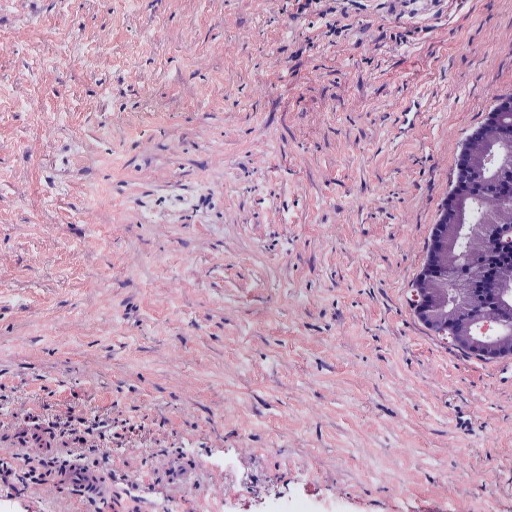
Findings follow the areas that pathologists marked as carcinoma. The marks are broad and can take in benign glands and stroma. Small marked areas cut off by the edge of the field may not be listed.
Prostate tissue from a needle core, H&E.
Prostatic adenocarcinoma, Gleason pattern 4 in about 5% of the tissue.